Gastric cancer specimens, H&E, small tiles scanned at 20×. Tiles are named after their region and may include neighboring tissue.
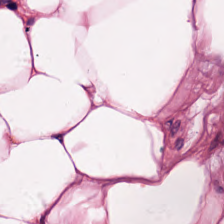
Tissue type: adipose tissue.
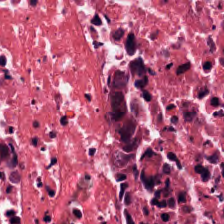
Tissue type: debris.
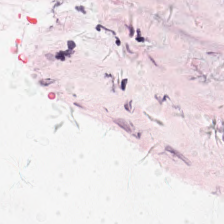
Tissue type: mucin.
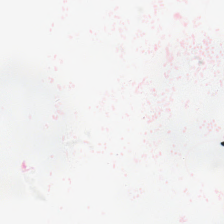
Tissue type: mucin.